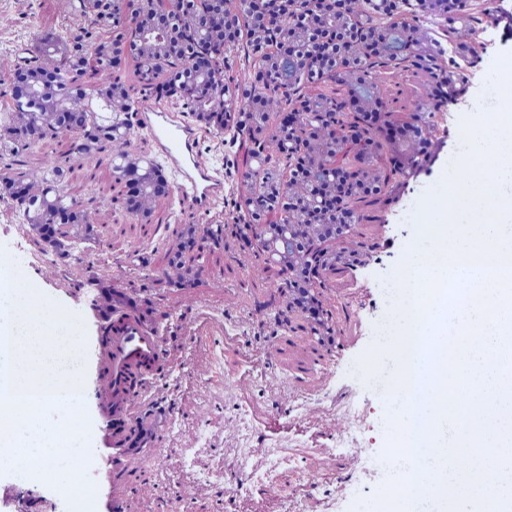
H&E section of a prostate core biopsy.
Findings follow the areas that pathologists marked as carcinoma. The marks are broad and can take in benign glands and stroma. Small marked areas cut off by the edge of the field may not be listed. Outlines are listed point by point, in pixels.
Diagnosis: adenocarcinoma of the prostate
Gleason pattern 4: about 75% of the tissue
No cribriform glands.
Pattern 4:
(0, 238) (174, 364) (269, 378) (409, 234) (392, 218) (511, 47) (511, 4) (0, 0)